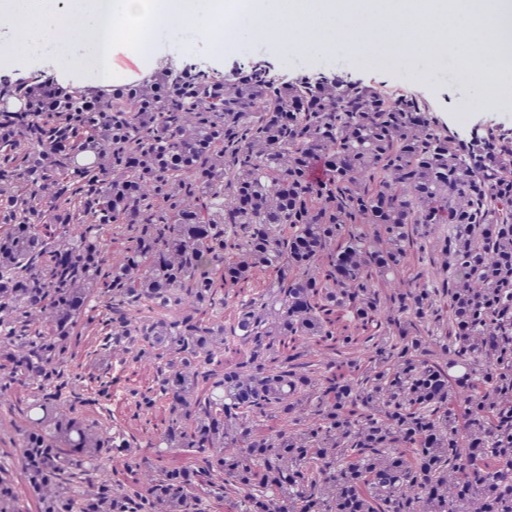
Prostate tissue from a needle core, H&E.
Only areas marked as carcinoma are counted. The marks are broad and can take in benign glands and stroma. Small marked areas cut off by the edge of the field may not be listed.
Adenocarcinoma of the prostate, Gleason pattern 5 in nearly all of the tissue.